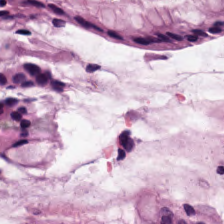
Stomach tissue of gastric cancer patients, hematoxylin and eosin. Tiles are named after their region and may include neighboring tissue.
Region of mucin.
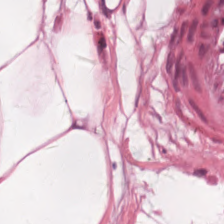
Region of adipose tissue.
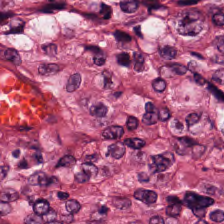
Region of tumor epithelium.
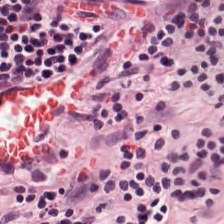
Region of lymphocyte aggregate.